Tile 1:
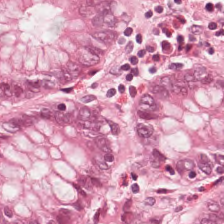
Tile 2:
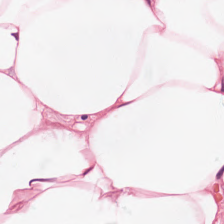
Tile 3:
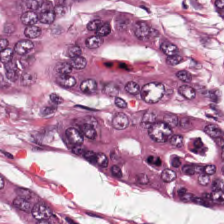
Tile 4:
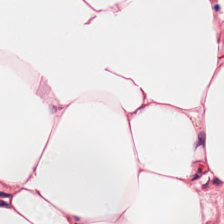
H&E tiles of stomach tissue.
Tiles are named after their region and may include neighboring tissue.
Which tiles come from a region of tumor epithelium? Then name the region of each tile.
Tile 3.
Tile 1: normal mucosa.
Tile 2: adipose tissue.
Tile 3: tumor epithelium.
Tile 4: adipose tissue.